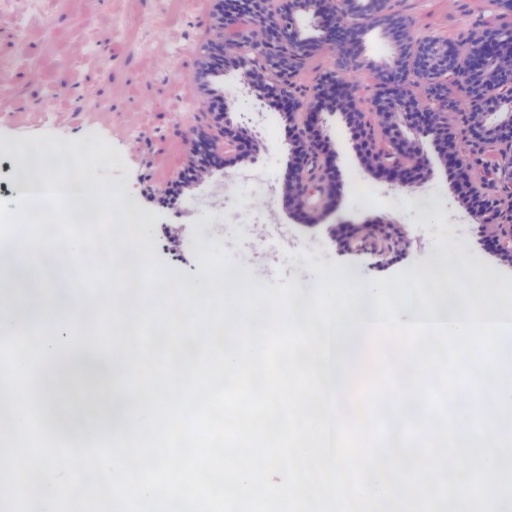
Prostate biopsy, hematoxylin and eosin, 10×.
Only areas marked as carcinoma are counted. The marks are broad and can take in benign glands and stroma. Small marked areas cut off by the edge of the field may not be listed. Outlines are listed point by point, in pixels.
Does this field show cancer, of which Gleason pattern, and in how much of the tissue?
Benign prostatic tissue; no carcinoma.